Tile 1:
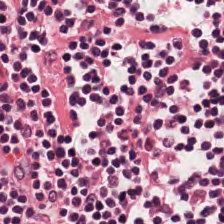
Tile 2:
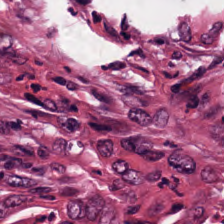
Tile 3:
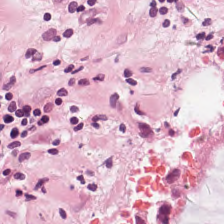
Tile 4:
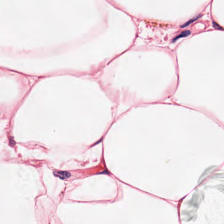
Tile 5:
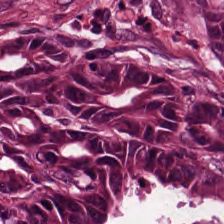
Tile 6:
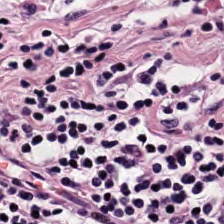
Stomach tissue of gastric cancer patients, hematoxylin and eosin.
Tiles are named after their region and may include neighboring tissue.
Tile 1: lymphocyte aggregate.
Tile 2: tumor epithelium.
Tile 3: debris.
Tile 4: adipose tissue.
Tile 5: tumor epithelium.
Tile 6: lymphocyte aggregate.